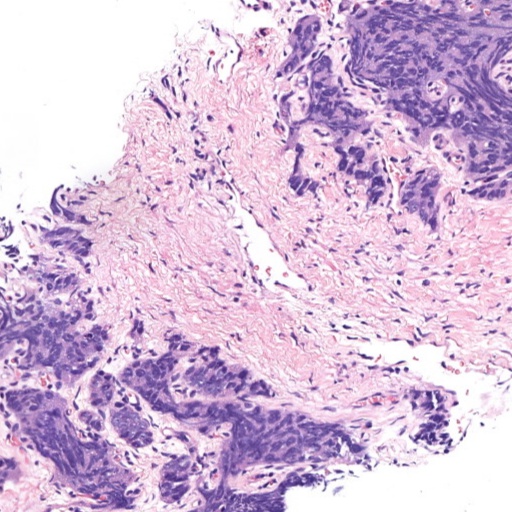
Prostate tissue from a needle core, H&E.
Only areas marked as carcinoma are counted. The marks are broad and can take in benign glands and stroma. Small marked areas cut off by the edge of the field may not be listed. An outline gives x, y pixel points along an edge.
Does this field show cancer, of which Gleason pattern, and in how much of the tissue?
Yes: adenocarcinoma of the prostate, Gleason pattern 5.
Pattern 5 in about 45% of the tissue.
Pattern 5:
(0, 290) (0, 360) (20, 344) (18, 370) (35, 374) (47, 369) (59, 378) (58, 389) (42, 395) (0, 392) (14, 431) (40, 452) (39, 457) (25, 459) (21, 469) (7, 457) (0, 485) (40, 459) (51, 473) (51, 494) (70, 493) (80, 499) (42, 511) (140, 511) (127, 498) (130, 491) (144, 486) (128, 452) (134, 446) (150, 446) (159, 434) (183, 449) (183, 458) (159, 475) (160, 511) (172, 511) (198, 476) (213, 479) (215, 485) (196, 511) (281, 511) (277, 483) (304, 488) (327, 485) (326, 478) (307, 469) (337, 465) (363, 474) (373, 465) (372, 457) (396, 465) (408, 452) (411, 438) (420, 453) (437, 456) (455, 449) (453, 428) (442, 415) (441, 400) (433, 390) (422, 388) (411, 392) (408, 411) (425, 421) (405, 439) (404, 455) (396, 454) (392, 441) (364, 437) (361, 448) (341, 460) (348, 443) (344, 431) (320, 428) (314, 418) (285, 412) (242, 412) (243, 404) (269, 404) (276, 396) (223, 358) (214, 344) (198, 346) (176, 326) (162, 329) (171, 355) (160, 358) (145, 343) (137, 311) (129, 313) (125, 343) (140, 351) (144, 360) (122, 378) (103, 371) (101, 360) (118, 332) (101, 325) (93, 333) (81, 333) (81, 325) (93, 319) (97, 307) (75, 278) (78, 266) (91, 267) (94, 262) (79, 231) (92, 233) (95, 224) (69, 207) (61, 185) (47, 197) (46, 209) (53, 220) (69, 228) (36, 235) (43, 254) (14, 267) (17, 280) (44, 281) (44, 293) (29, 291) (34, 305) (21, 316) (20, 289)
(303, 16) (291, 29) (293, 58) (274, 79) (276, 85) (297, 69) (310, 72) (306, 118) (289, 112) (292, 93) (281, 97) (276, 116) (288, 136) (278, 164) (295, 162) (286, 183) (295, 205) (305, 198) (315, 204) (323, 181) (335, 175) (370, 186) (365, 212) (372, 217) (389, 182) (403, 212) (438, 243) (438, 173) (425, 158) (425, 136) (441, 129) (455, 136) (463, 176) (475, 185) (465, 202) (511, 196) (511, 0) (440, 0) (439, 17) (417, 0) (340, 0) (335, 12) (351, 52) (344, 70) (329, 54) (309, 50) (321, 22) (317, 14)